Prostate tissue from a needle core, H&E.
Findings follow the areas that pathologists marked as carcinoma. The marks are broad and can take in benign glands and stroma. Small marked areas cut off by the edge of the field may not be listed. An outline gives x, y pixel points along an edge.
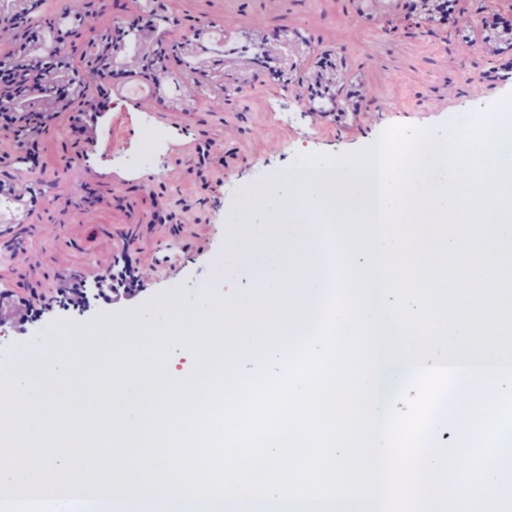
Adenocarcinoma of the prostate, Gleason pattern 4 in about 40% of the tissue.
Pattern 4:
(0, 155) (0, 240) (22, 235) (37, 222) (35, 213) (44, 203) (44, 197) (20, 184) (11, 170) (11, 162)
(0, 0) (0, 132) (27, 158) (40, 155) (47, 133) (66, 117) (76, 134) (70, 158) (86, 153) (116, 96) (206, 117) (208, 105) (246, 100) (276, 81) (282, 93) (305, 91) (315, 104) (334, 96) (338, 116) (355, 132) (366, 128) (369, 96) (342, 53) (344, 33) (333, 33) (322, 48) (311, 37) (178, 13) (160, 0)
(337, 25) (341, 30) (350, 23) (375, 29) (405, 25) (413, 30) (440, 30) (453, 48) (495, 55) (511, 52) (511, 9) (474, 18) (466, 0) (400, 0) (401, 11) (387, 0) (349, 0) (348, 8) (346, 0) (346, 11)